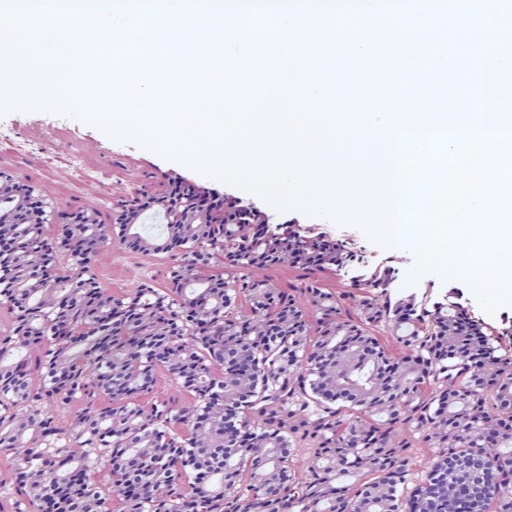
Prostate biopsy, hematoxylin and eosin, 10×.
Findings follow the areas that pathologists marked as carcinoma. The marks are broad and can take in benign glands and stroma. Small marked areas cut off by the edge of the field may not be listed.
Prostatic adenocarcinoma, Gleason pattern 4 in about 80% of the tissue.